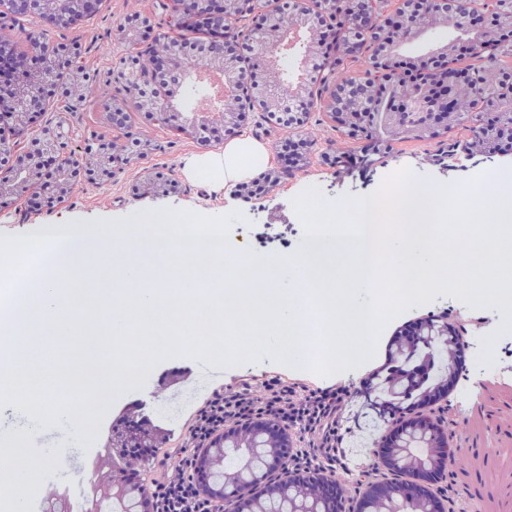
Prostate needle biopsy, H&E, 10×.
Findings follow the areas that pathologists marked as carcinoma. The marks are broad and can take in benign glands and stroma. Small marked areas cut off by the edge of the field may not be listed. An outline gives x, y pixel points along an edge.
Prostatic adenocarcinoma, Gleason pattern 4 in about 55% of the tissue.
Pattern 4:
0,0 0,193 193,193 511,142 511,0